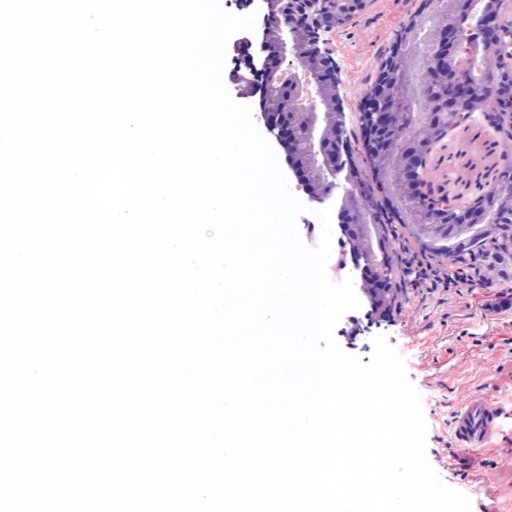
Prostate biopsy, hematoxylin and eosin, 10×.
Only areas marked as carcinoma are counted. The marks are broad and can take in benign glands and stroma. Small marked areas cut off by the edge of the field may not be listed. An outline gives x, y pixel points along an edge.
Diagnosis: prostatic adenocarcinoma
Gleason pattern 4: about 70% of the tissue
No cribriform glands.
Pattern 4:
(268, 0) (258, 43) (283, 127) (367, 273) (511, 295) (511, 0)